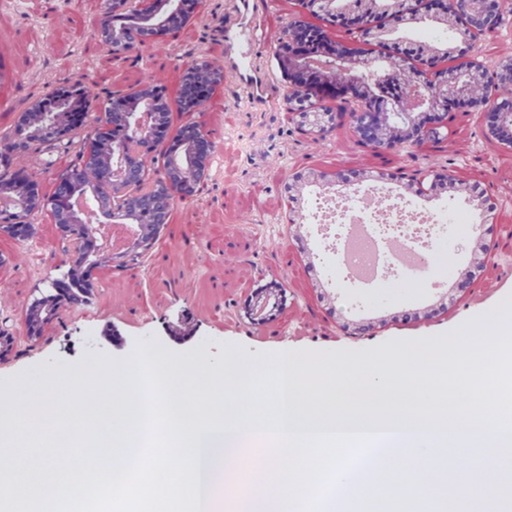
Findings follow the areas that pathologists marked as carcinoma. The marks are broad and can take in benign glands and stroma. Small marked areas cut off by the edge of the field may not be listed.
Prostate tissue from a needle core, H&E.
Adenocarcinoma, Gleason pattern 3 in about 55% of the tissue.